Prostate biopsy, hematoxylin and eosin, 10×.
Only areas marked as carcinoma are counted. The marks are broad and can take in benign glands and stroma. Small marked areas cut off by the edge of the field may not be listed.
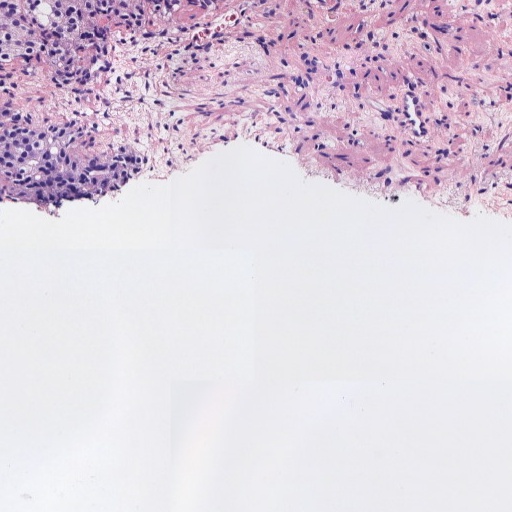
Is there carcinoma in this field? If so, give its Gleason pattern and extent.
Yes: adenocarcinoma of the prostate, Gleason pattern 4.
Pattern 4 in about 30% of the tissue.
Cribriform pattern: absent.